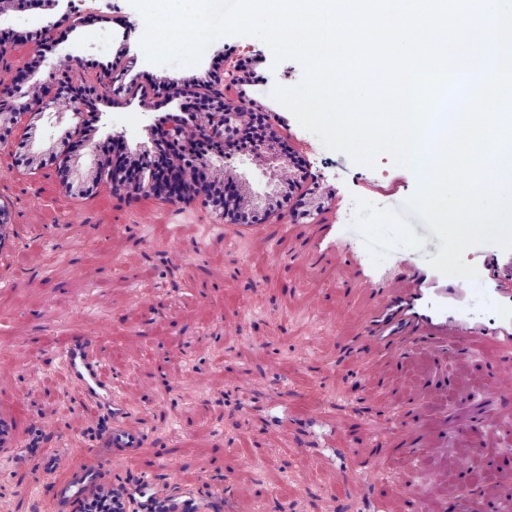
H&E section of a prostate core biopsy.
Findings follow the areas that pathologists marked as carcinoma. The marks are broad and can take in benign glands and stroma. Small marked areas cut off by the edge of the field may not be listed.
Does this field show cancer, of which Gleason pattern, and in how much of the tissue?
No carcinoma. Benign prostate.